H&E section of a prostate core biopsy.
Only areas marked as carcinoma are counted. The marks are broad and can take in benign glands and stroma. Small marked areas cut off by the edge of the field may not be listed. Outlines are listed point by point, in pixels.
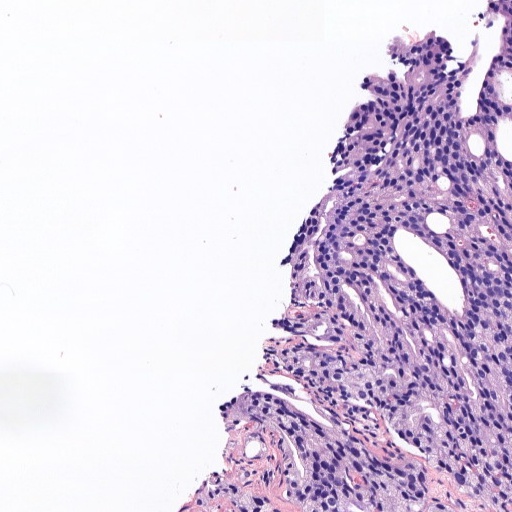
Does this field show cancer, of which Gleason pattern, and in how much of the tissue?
Yes: adenocarcinoma, Gleason pattern 4.
Pattern 4 in about 70% of the tissue.
There is a cribriform component.
Pattern 4:
(244, 400) (252, 422) (284, 447) (292, 471) (282, 490) (240, 487) (230, 491) (228, 511) (449, 511) (425, 491) (451, 505) (394, 463) (344, 438) (316, 431) (296, 415)
(511, 15) (487, 87) (435, 85) (357, 159) (292, 286) (302, 312) (337, 321) (353, 344) (344, 407) (392, 426) (495, 511) (511, 511) (511, 154) (500, 147)